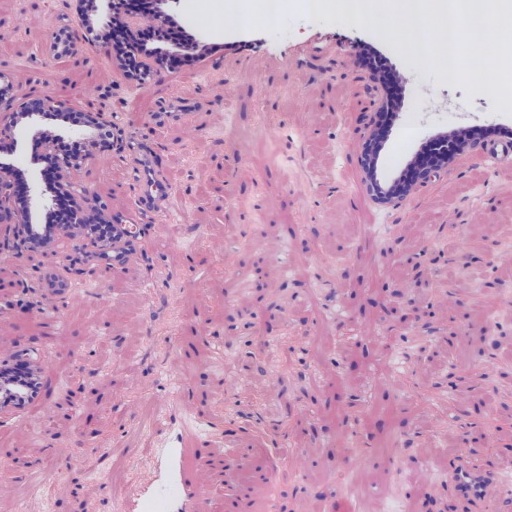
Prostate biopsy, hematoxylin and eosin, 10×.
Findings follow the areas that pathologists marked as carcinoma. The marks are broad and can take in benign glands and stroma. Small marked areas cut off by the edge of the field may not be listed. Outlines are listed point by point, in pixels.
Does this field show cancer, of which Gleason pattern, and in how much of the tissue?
Benign prostatic tissue; no carcinoma.